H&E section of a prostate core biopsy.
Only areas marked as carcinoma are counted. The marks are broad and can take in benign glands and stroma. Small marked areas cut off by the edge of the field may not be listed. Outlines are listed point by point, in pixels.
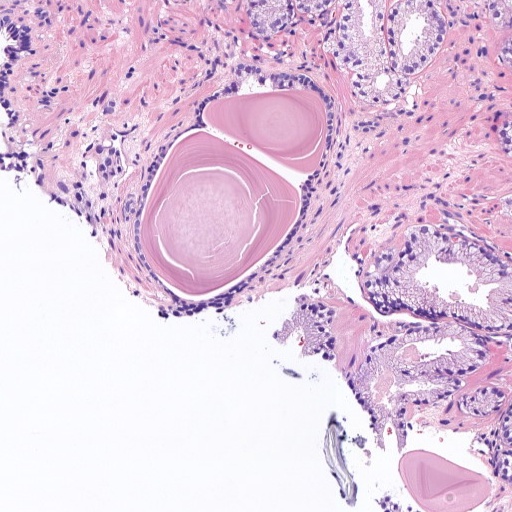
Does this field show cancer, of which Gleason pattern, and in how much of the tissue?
Yes: adenocarcinoma, Gleason pattern 3.
Pattern 3 in about 10% of the tissue.
Pattern 3:
225,0 227,32 242,48 293,46 314,28 316,57 340,95 375,123 428,108 458,55 464,0
482,0 480,23 483,31 495,39 495,59 511,80 511,0